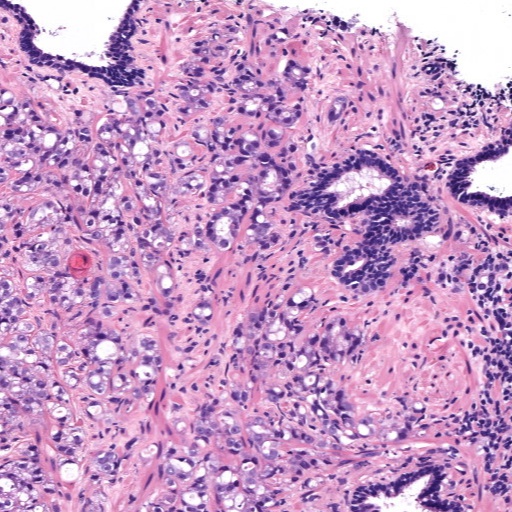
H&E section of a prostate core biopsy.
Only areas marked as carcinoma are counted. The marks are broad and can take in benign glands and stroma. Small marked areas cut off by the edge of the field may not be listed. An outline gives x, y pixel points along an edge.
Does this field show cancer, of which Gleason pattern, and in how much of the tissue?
Yes: adenocarcinoma of the prostate, Gleason pattern 4.
Pattern 4 in about 55% of the tissue.
No cribriform glands.
Pattern 4:
(211, 30) (97, 131) (0, 78) (0, 511) (299, 511) (310, 471) (378, 430) (333, 378) (362, 345) (318, 285) (253, 293) (305, 108) (242, 95)